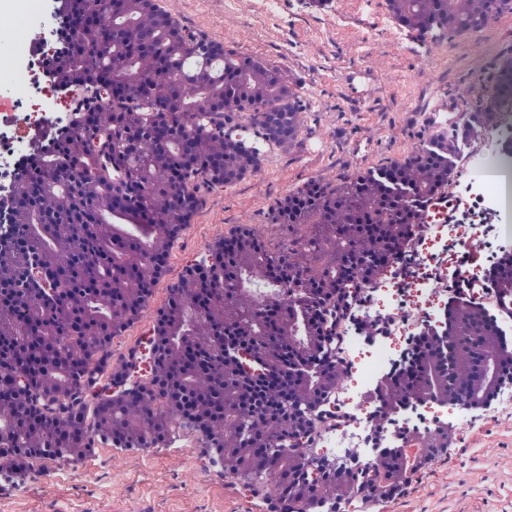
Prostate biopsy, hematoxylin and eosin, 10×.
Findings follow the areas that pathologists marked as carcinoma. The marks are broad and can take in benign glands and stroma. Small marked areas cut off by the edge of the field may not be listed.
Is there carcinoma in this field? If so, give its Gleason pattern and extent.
Yes: adenocarcinoma, Gleason pattern 4.
Pattern 4 in about 65% of the tissue.
There is a cribriform component.